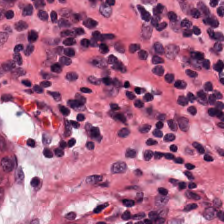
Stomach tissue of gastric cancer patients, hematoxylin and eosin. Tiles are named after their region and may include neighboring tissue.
Lymphocyte aggregate.
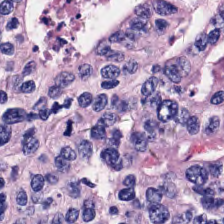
Tumor epithelium.
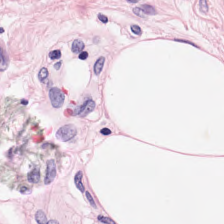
Adipose tissue.
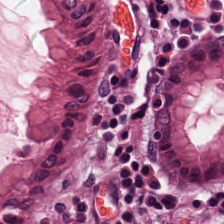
Normal mucosa.
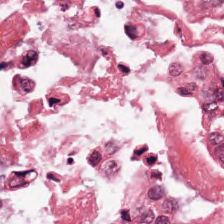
Debris.
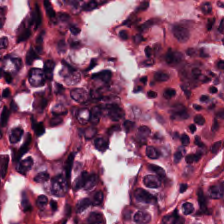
Tumor epithelium.